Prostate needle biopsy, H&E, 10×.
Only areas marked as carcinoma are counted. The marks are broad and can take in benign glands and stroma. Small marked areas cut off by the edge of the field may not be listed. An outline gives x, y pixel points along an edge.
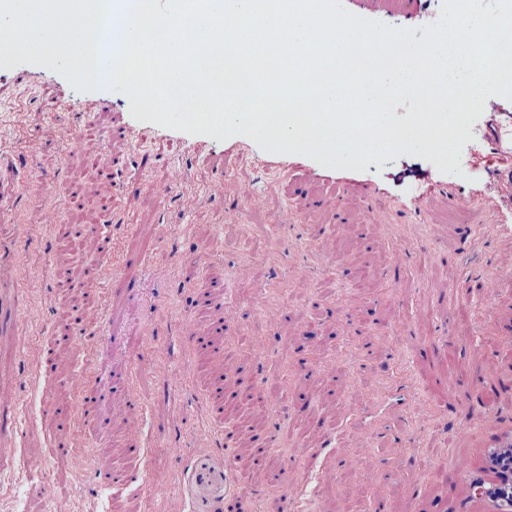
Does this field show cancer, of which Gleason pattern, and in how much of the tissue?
Benign prostatic tissue; no carcinoma.